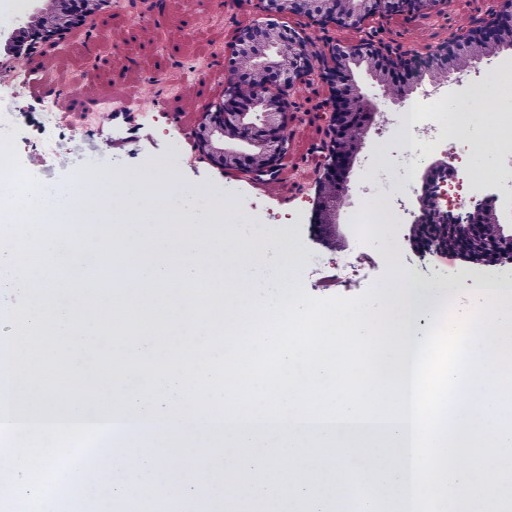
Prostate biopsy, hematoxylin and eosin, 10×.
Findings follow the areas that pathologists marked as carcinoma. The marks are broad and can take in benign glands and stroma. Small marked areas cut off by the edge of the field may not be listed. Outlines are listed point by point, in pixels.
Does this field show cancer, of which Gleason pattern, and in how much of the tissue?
No carcinoma. Benign prostate.